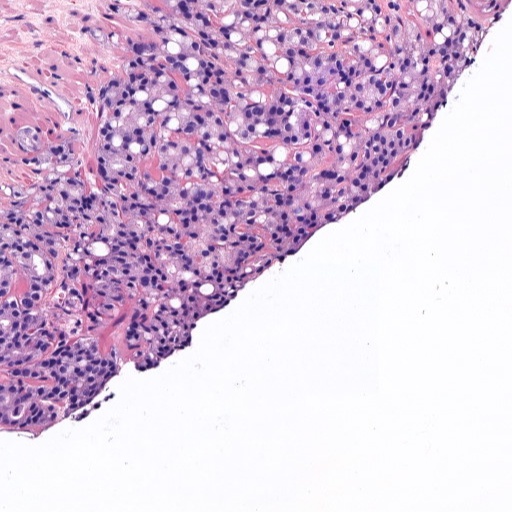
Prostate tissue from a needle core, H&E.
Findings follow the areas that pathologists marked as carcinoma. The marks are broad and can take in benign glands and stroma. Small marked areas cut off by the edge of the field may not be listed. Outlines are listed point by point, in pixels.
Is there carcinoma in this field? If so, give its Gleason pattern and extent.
Yes: adenocarcinoma, Gleason pattern 4.
Pattern 4 in about 85% of the tissue.
Cribriform pattern: absent.
Pattern 4:
509,0 95,0 113,68 89,109 0,138 0,424 56,412 295,257